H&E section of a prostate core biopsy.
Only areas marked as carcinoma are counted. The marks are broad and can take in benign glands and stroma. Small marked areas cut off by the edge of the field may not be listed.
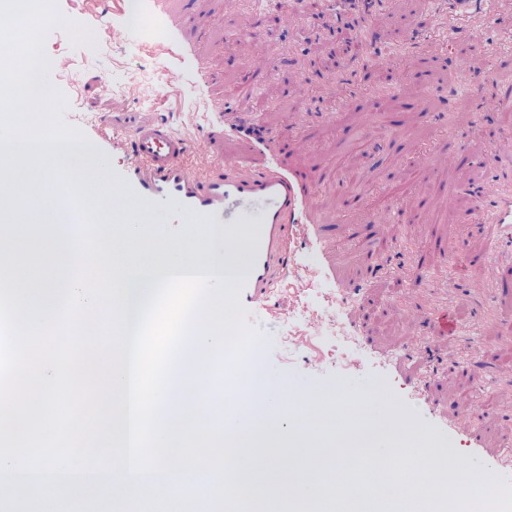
Benign prostatic tissue; no carcinoma.